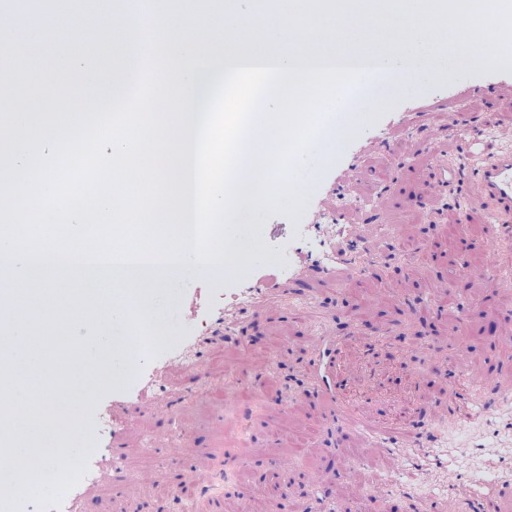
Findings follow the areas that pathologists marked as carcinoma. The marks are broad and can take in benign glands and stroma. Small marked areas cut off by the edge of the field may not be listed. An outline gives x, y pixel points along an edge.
Prostate needle biopsy, H&E, 10×.
No carcinoma. Benign prostate.